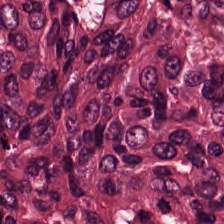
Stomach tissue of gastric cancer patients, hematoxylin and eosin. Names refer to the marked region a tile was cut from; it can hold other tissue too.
Tumor epithelium.
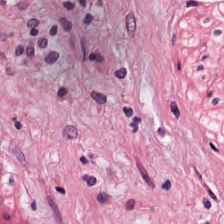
Stroma.
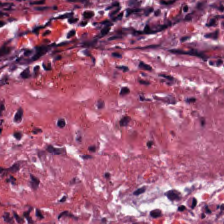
Debris.
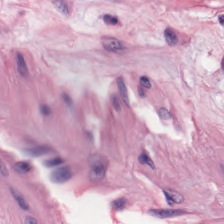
Muscle.